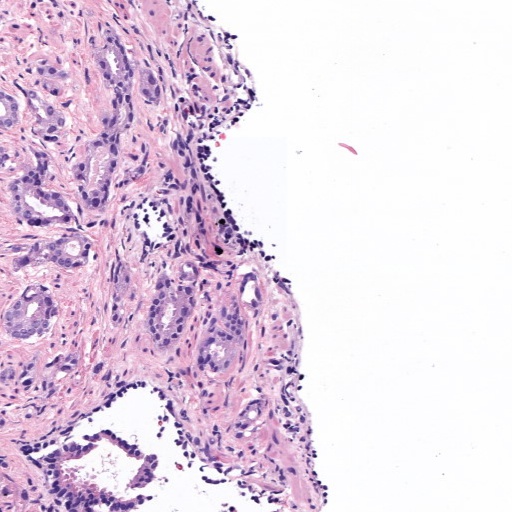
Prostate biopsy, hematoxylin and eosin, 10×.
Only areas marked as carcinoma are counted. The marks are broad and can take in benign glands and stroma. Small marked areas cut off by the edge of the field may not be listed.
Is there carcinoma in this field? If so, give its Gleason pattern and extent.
Yes: adenocarcinoma of the prostate, Gleason patterns 4 and 3.
Pattern 4 in about 10% and pattern 3 in about 10% of the tissue.
Cribriform pattern: absent.